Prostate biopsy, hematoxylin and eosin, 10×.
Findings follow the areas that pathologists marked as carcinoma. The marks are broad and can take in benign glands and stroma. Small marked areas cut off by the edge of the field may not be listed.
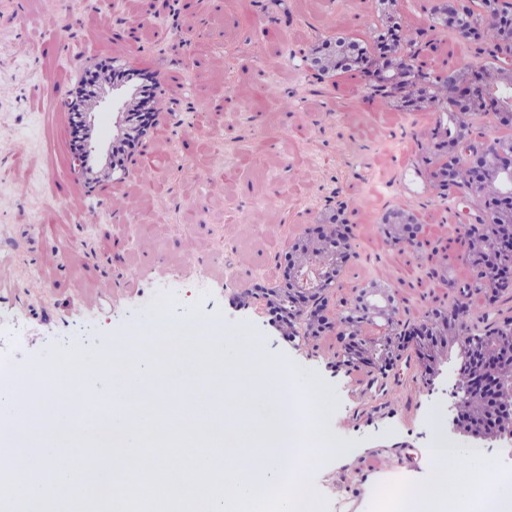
Adenocarcinoma, Gleason pattern 4 in about 40% of the tissue.
No cribriform glands.